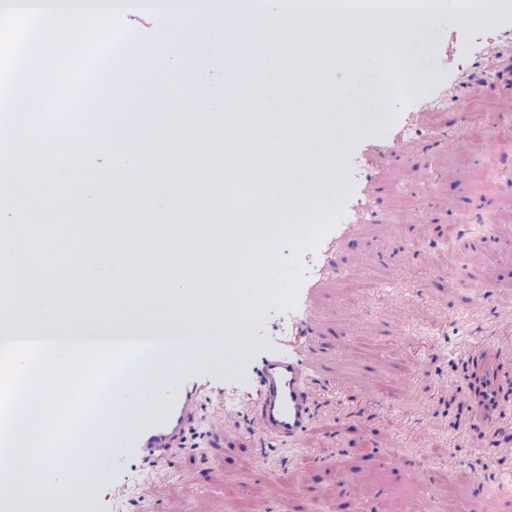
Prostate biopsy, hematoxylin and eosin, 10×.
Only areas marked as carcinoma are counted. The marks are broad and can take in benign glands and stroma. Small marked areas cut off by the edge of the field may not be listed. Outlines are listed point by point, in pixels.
No carcinoma. Benign prostate.